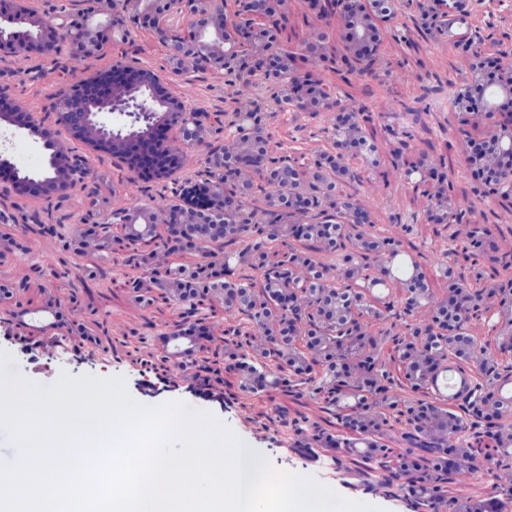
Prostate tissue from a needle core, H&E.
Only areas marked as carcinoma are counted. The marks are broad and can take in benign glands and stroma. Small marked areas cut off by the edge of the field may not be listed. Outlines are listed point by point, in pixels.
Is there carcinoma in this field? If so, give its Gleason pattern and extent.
Yes: adenocarcinoma, Gleason pattern 4.
Pattern 4 in nearly all of the tissue.
No cribriform glands.
Pattern 4:
0,0 0,309 136,378 342,405 511,511 511,0